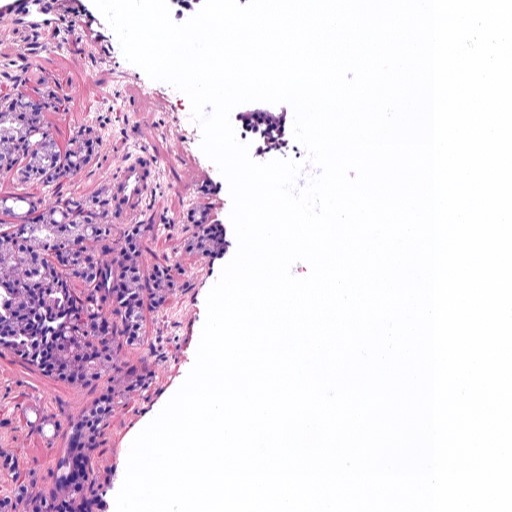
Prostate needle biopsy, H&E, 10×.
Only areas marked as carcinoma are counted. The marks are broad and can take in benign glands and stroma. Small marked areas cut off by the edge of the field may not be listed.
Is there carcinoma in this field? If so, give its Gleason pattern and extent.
Yes: prostatic adenocarcinoma, Gleason pattern 4.
Pattern 4 in about 40% of the tissue.
Cribriform pattern: absent.